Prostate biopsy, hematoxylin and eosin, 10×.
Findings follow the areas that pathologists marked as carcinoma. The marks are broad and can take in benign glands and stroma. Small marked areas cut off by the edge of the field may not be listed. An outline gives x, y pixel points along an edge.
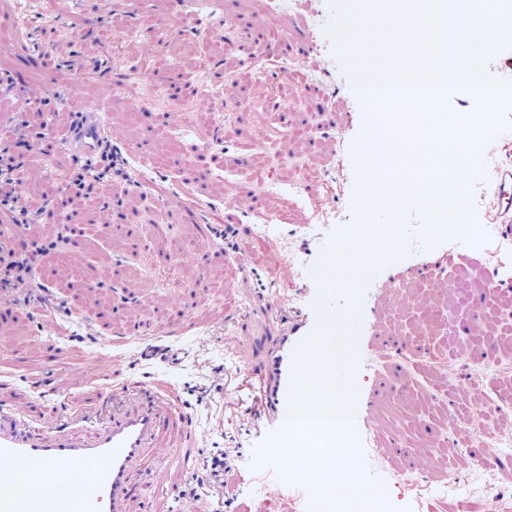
Benign prostatic tissue; no carcinoma.